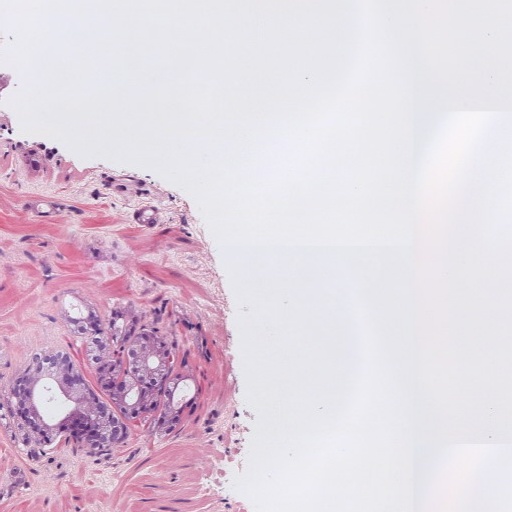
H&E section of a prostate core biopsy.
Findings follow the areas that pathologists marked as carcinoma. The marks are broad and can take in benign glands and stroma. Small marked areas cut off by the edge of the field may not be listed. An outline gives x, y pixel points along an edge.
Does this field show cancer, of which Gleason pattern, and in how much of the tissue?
Yes: adenocarcinoma of the prostate, Gleason pattern 4.
Pattern 4 in about 35% of the tissue.
Pattern 4:
164,309 136,292 80,304 66,282 48,302 56,326 51,350 20,361 23,352 0,331 0,439 15,456 0,472 0,506 31,489 38,458 69,443 83,462 114,464 115,447 131,443 134,429 164,445 187,431 189,413 209,392